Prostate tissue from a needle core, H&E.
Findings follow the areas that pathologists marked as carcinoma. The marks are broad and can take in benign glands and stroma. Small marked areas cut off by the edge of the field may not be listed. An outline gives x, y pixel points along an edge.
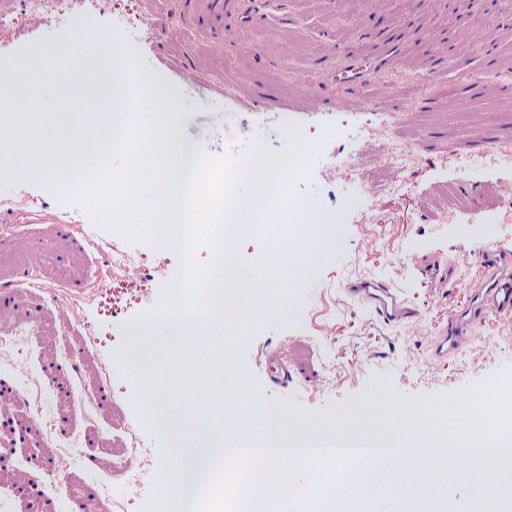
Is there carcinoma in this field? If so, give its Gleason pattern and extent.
No carcinoma. Benign prostate.